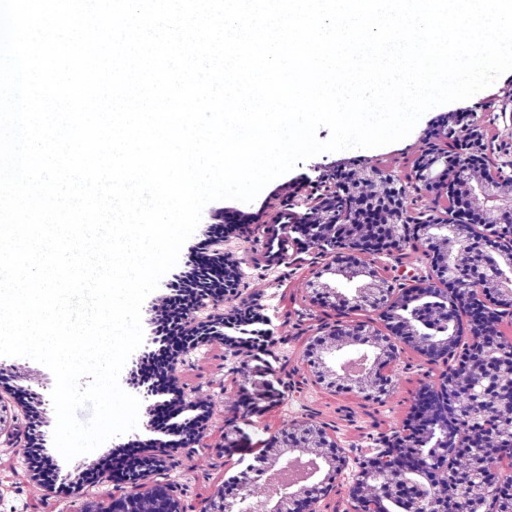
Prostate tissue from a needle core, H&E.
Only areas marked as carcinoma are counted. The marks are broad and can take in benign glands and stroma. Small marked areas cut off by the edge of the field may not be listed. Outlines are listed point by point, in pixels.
Prostatic adenocarcinoma, Gleason pattern 4 in about 20% and pattern 3 in about 20% of the tissue.
Pattern 4:
481,224 437,217 410,231 471,335 444,380 411,390 393,441 348,476 359,511 511,511 511,248
Pattern 3:
354,456 322,424 292,418 249,463 201,495 195,511 309,510 333,496
310,285 308,303 323,323 307,343 307,363 330,393 382,398 394,385 386,375 393,361 439,361 465,343 465,321 450,297 426,283 389,284 374,265 351,253 327,262